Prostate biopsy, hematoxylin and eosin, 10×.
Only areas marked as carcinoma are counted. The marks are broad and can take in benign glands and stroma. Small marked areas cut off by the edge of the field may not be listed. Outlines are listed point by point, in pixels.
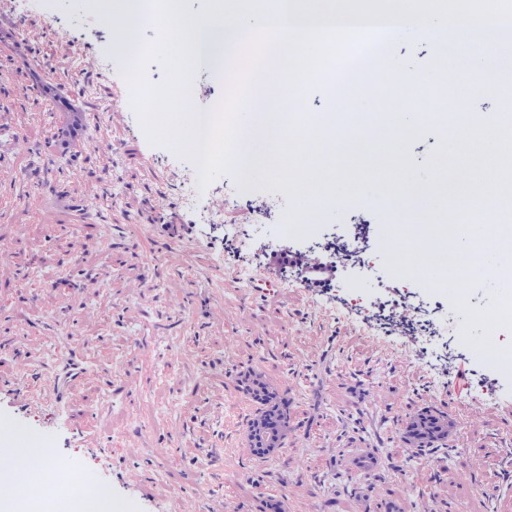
Diagnosis: prostatic adenocarcinoma
Gleason pattern 4: about 20% of the tissue
Pattern 4:
0,3 0,217 2,217 10,206 10,187 14,183 14,149 17,148 17,142 21,141 21,128 29,123 29,119 32,119 32,123 35,123 36,127 39,127 55,146 63,149 66,164 83,163 85,154 89,153 89,130 85,127 85,108 82,108 82,104 78,104 66,93 63,81 49,74 48,70 36,61 36,58 25,51 21,39 17,38 14,28 10,25 10,18 6,17 6,9 3,9
225,375 228,391 247,409 241,438 255,463 241,478 254,499 239,500 237,511 301,511 300,500 312,511 444,511 438,491 454,473 448,455 466,430 458,415 418,408 401,418 384,451 370,453 359,443 370,421 371,394 363,385 335,384 331,400 320,375 308,395 310,417 291,424 297,388 287,384 277,391 256,367 237,365